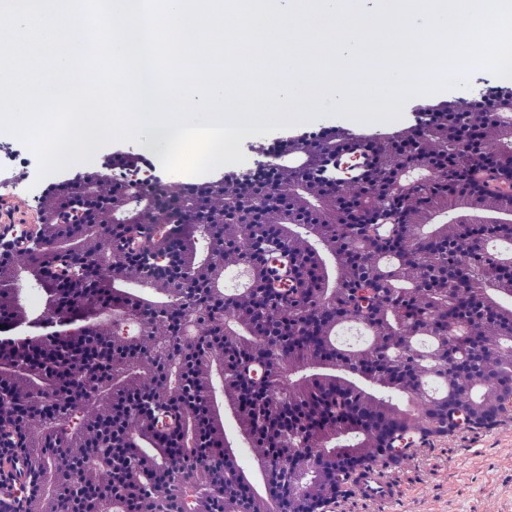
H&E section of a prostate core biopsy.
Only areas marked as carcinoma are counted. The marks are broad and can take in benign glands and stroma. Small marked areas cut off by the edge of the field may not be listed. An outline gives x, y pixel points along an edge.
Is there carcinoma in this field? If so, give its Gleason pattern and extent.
Yes: adenocarcinoma of the prostate, Gleason pattern 4.
Pattern 4 in nearly all of the tissue.
Cribriform glands are present.
Pattern 4:
(511, 97) (34, 210) (0, 255) (0, 511) (322, 511) (411, 444) (481, 443) (511, 418)